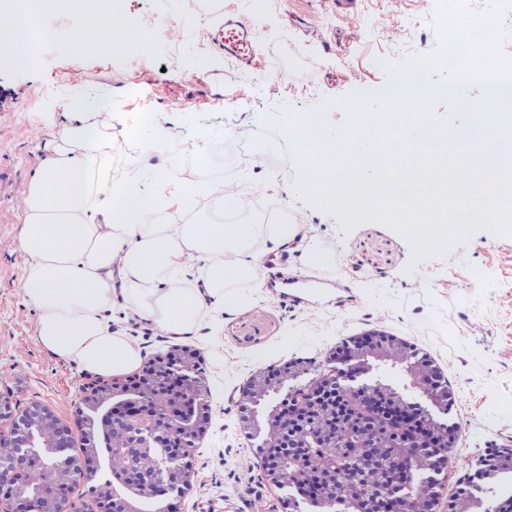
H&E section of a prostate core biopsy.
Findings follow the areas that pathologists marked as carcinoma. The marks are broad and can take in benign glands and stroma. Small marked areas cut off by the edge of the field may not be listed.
Diagnosis: adenocarcinoma
Gleason pattern 4: about 65% of the tissue